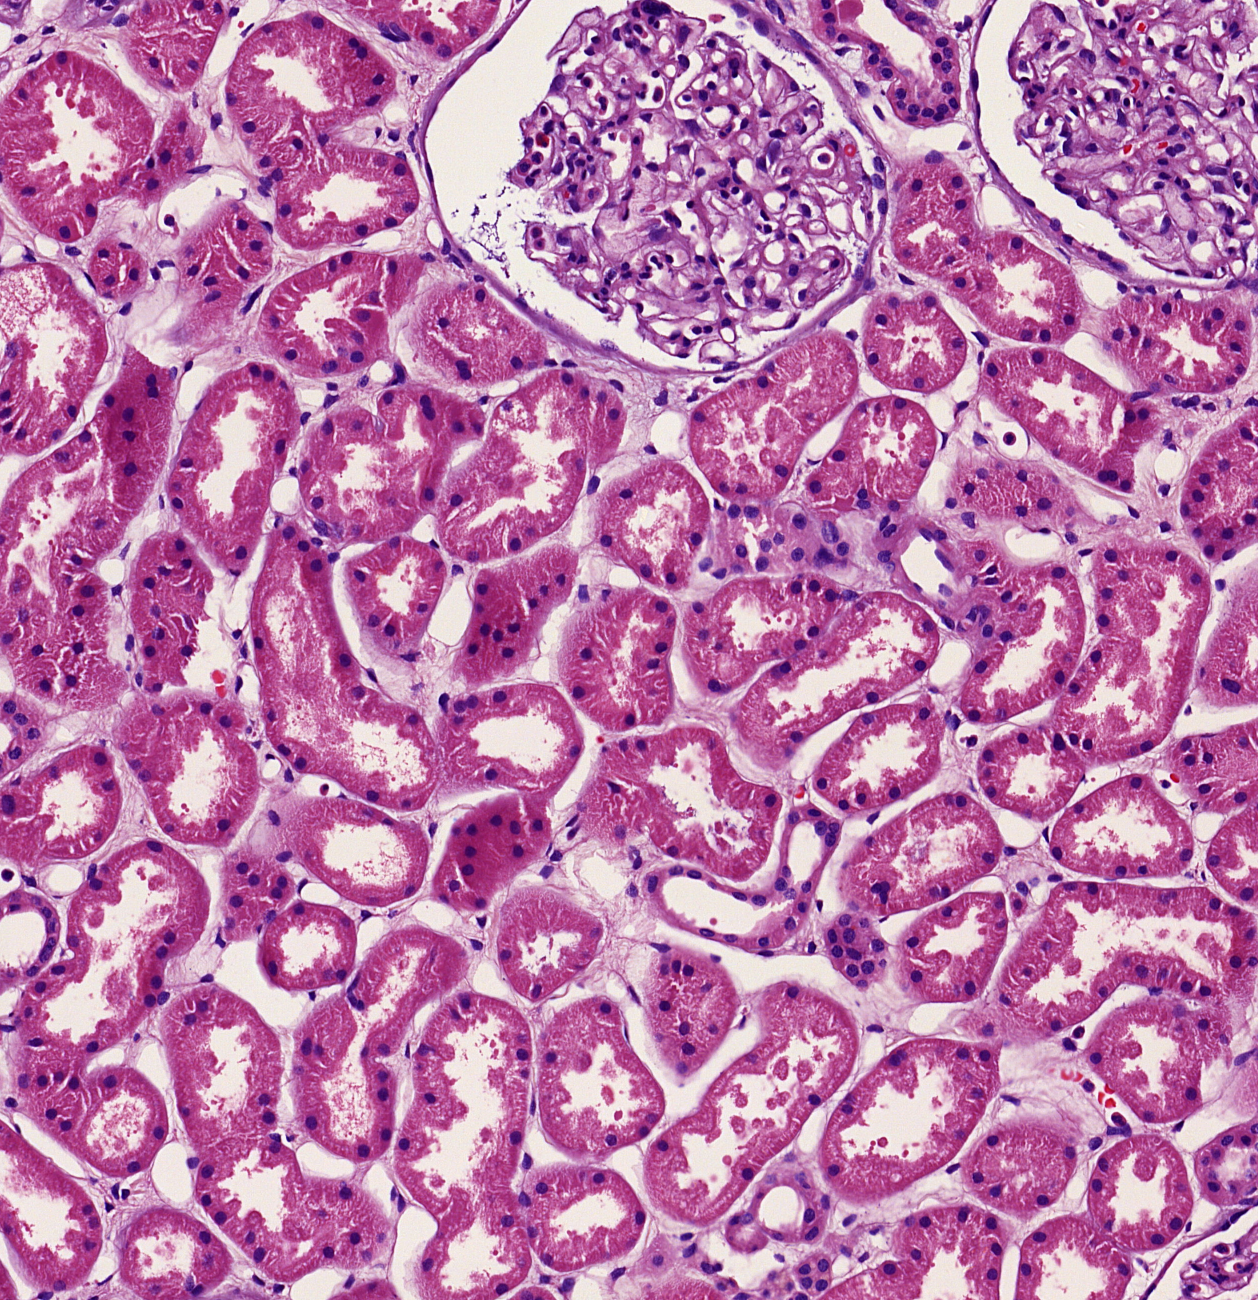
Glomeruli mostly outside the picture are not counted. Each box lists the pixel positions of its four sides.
Kidney tissue section.
2 glomeruli, none sclerosed.
Normal:
- left=414, top=0, right=900, bottom=388 (cut by the edge)
- left=968, top=0, right=1257, bottom=293 (cut by the edge)